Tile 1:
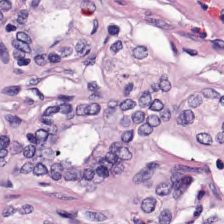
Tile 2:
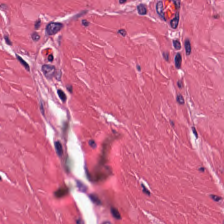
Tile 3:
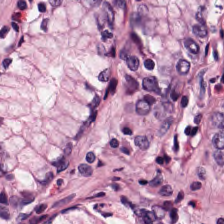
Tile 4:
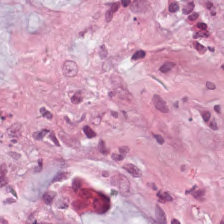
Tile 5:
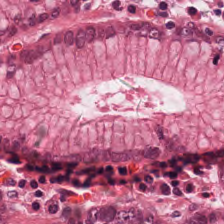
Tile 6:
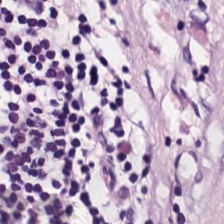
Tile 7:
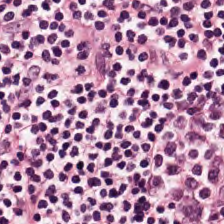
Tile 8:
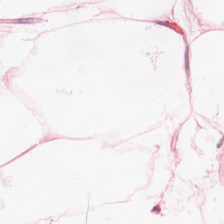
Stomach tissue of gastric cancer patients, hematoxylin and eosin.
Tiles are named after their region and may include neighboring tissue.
Tile 1: tumor epithelium.
Tile 2: smooth muscle.
Tile 3: normal gastric mucosa.
Tile 4: stroma.
Tile 5: normal gastric mucosa.
Tile 6: lymphocyte aggregate.
Tile 7: lymphocyte aggregate.
Tile 8: adipose tissue.